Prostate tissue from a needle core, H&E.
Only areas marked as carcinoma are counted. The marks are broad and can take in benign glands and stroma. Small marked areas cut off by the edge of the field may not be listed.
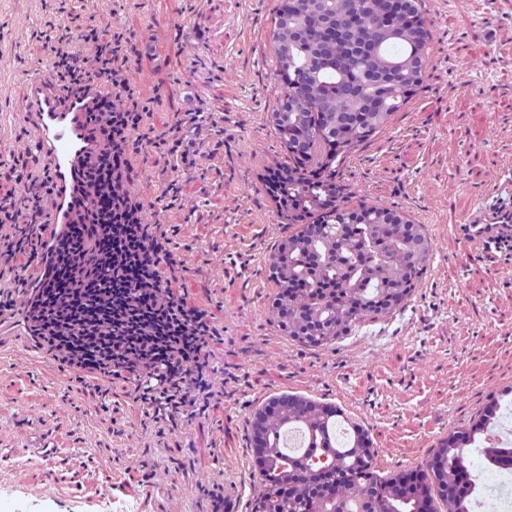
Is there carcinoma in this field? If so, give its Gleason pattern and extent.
Yes: adenocarcinoma of the prostate, Gleason patterns 4 and 3.
Pattern 4 in about 25% and pattern 3 in under 5% of the tissue.
There is a cribriform component.